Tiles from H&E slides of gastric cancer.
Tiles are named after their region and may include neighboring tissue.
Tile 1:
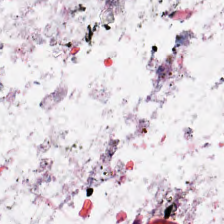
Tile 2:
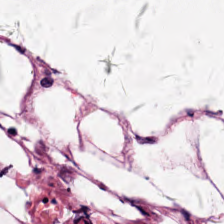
Tile 1: mucin.
Tile 2: adipose tissue.